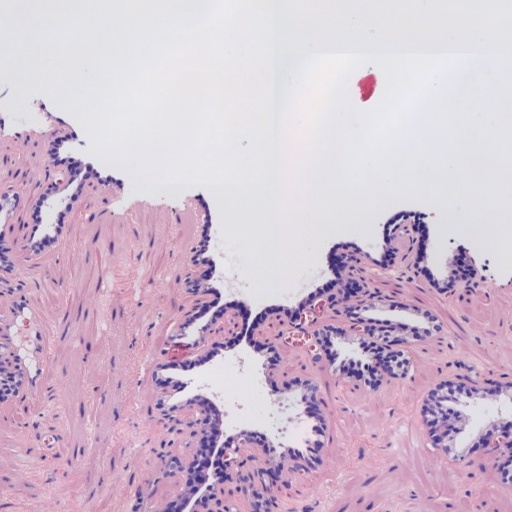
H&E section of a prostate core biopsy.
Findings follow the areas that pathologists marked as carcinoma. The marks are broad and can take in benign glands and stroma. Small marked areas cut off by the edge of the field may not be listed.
Benign prostatic tissue; no carcinoma.